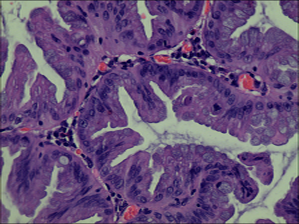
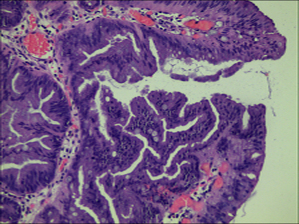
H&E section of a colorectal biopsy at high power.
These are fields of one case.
Impression: serrated adenoma.